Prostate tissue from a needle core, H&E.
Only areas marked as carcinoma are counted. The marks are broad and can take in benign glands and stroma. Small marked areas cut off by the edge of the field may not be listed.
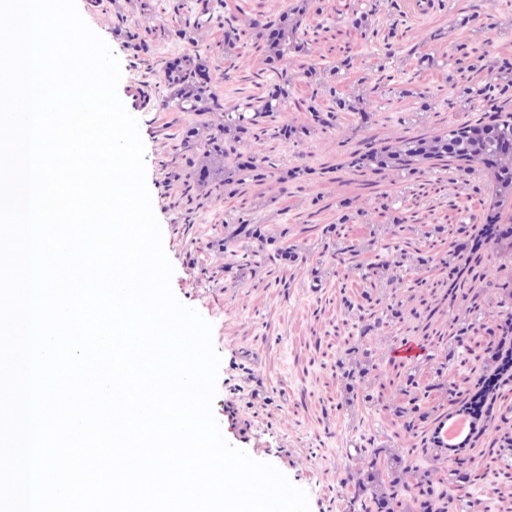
Diagnosis: adenocarcinoma of the prostate
Gleason pattern 5: about 80% of the tissue